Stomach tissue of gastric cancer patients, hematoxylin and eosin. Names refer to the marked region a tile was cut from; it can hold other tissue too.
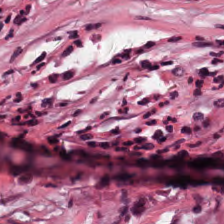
Region of stroma.
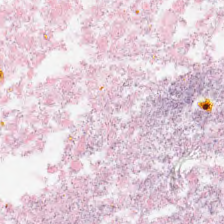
Region of debris.
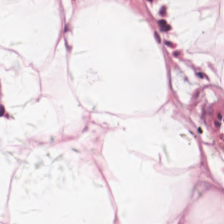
Region of adipose tissue.
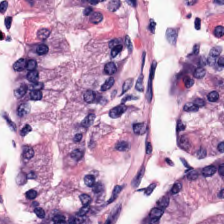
Region of normal mucosa.